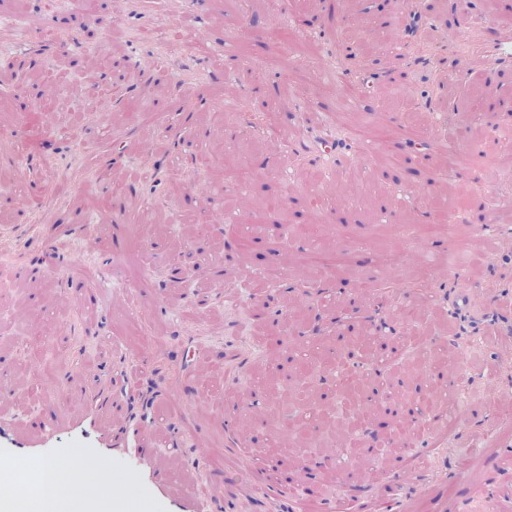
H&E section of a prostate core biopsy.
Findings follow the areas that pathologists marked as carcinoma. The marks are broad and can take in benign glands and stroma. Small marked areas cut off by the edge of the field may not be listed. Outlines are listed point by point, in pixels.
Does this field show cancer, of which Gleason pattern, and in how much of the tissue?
No carcinoma. Benign prostate.